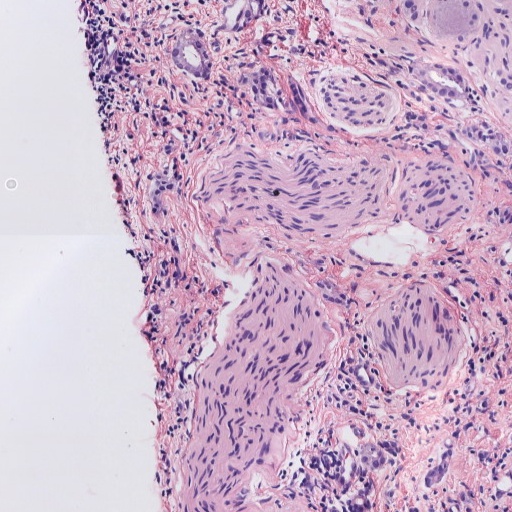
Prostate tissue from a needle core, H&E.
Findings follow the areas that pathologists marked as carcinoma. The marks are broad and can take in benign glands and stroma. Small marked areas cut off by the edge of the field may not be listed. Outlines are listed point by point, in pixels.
Diagnosis: adenocarcinoma
Gleason pattern 3: about 15% of the tissue
Pattern 3:
186,137 179,144 173,143 170,139 166,140 160,153 160,160 165,166 158,173 150,170 145,177 144,185 147,190 149,210 159,212 162,222 172,221 166,198 182,199 187,188 187,170 184,166 190,158 184,151 190,141
270,0 237,0 225,6 216,27 209,36 202,33 198,24 190,23 183,26 173,39 170,51 173,66 189,79 203,84 207,92 208,101 201,112 203,117 210,118 212,114 227,109 226,96 215,87 217,53 223,48 223,37 240,36 260,18 264,12 265,2
272,0 282,7 287,22 281,29 269,31 259,38 258,48 263,55 258,70 242,71 239,89 248,91 251,98 249,102 266,112 281,111 289,122 302,123 310,128 322,128 321,121 309,108 305,89 299,78 287,73 283,79 276,63 284,57 305,58 313,54 312,44 298,36 299,19 296,7 300,0
352,425 348,433 355,446 356,482 347,494 348,511 376,511 378,489 384,476 387,475 389,486 398,486 403,459 401,443 393,435 379,437 365,425
511,384 478,402 464,422 444,438 440,456 405,511 425,509 430,496 446,480 465,441 472,451 469,477 447,494 443,511 511,511
405,68 406,77 413,87 440,100 456,103 469,112 458,125 457,135 470,149 487,151 504,166 511,166 511,142 504,137 501,128 494,125 475,101 471,100 467,88 469,80 462,70 452,63 437,60 417,61